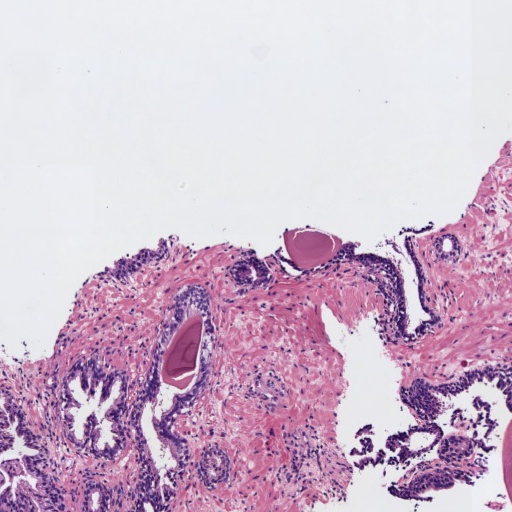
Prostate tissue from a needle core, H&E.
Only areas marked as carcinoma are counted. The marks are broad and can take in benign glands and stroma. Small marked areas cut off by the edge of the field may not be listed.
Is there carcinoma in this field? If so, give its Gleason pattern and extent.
Benign prostatic tissue; no carcinoma.